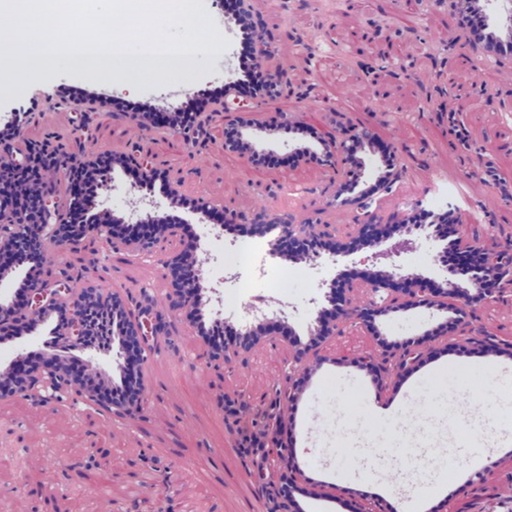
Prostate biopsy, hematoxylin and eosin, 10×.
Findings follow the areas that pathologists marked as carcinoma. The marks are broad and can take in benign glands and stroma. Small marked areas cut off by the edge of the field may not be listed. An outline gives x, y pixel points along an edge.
No carcinoma. Benign prostate.